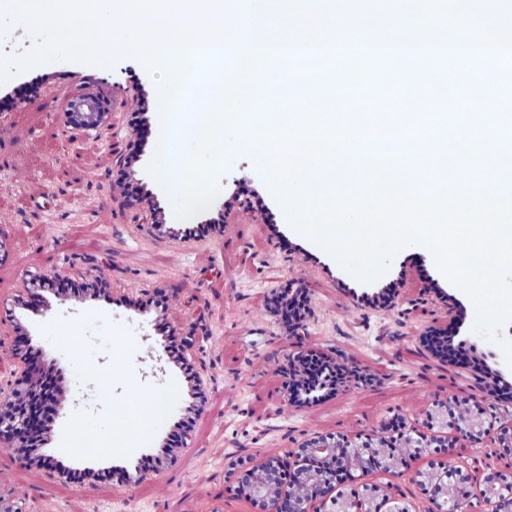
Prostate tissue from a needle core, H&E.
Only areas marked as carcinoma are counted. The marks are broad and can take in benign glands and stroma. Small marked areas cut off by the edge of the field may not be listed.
Adenocarcinoma, Gleason pattern 4 in about 20% of the tissue.